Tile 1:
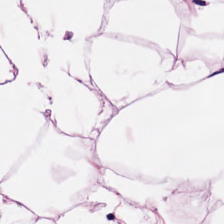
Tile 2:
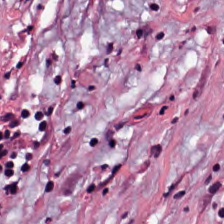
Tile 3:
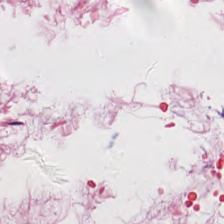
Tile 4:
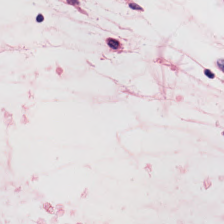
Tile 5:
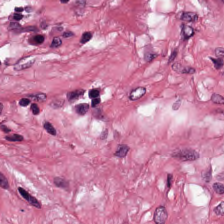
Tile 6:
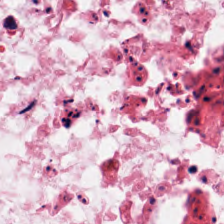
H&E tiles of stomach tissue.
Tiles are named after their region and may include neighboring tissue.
Tile 1: adipose tissue.
Tile 2: stroma.
Tile 3: mucus.
Tile 4: mucus.
Tile 5: stroma.
Tile 6: debris.